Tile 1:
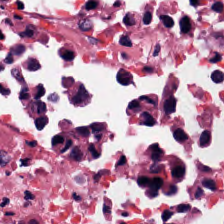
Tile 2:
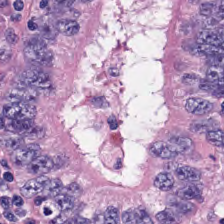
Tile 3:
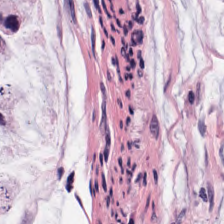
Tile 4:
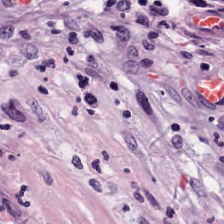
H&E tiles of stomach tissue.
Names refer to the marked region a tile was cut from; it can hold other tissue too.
Tile 1: debris.
Tile 2: tumor epithelium.
Tile 3: stroma.
Tile 4: stroma.